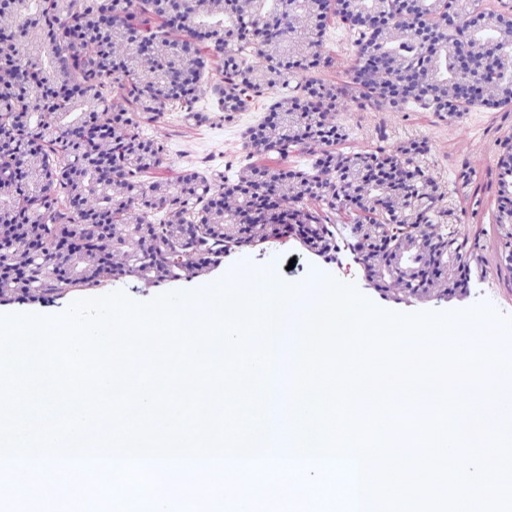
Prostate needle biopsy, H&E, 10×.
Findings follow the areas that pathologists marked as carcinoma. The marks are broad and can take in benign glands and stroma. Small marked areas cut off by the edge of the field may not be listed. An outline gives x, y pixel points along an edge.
Prostatic adenocarcinoma, Gleason pattern 4 in nearly all of the tissue.
Pattern 4:
0,0 0,308 146,298 269,246 387,304 511,308 511,0